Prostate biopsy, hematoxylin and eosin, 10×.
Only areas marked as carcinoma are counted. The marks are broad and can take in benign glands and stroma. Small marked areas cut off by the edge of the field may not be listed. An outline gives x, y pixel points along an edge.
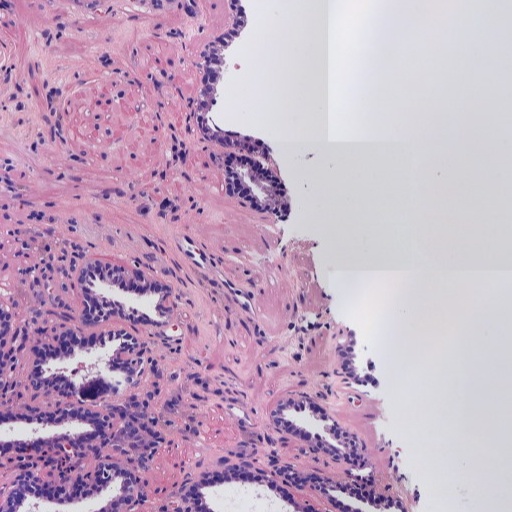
No carcinoma. Benign prostate.